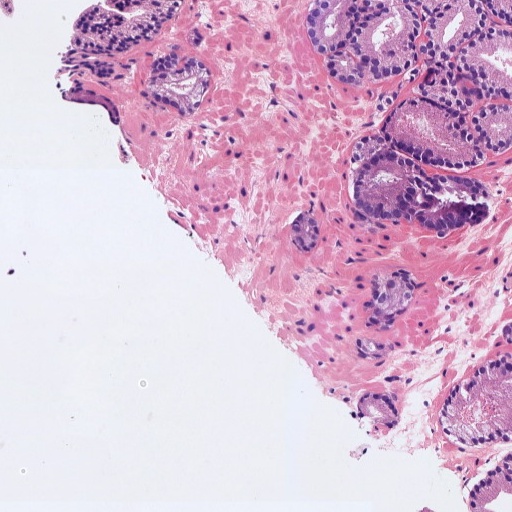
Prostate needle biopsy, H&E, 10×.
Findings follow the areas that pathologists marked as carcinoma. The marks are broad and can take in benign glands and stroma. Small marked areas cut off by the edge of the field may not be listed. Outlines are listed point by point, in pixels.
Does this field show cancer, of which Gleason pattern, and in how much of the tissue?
Yes: prostatic adenocarcinoma, Gleason pattern 3.
Pattern 3 in about 55% of the tissue.
Pattern 3:
(300, 0) (298, 47) (346, 110) (343, 172) (370, 254) (352, 404) (383, 450) (403, 435) (410, 457) (433, 452) (462, 511) (496, 511) (511, 497) (511, 0)